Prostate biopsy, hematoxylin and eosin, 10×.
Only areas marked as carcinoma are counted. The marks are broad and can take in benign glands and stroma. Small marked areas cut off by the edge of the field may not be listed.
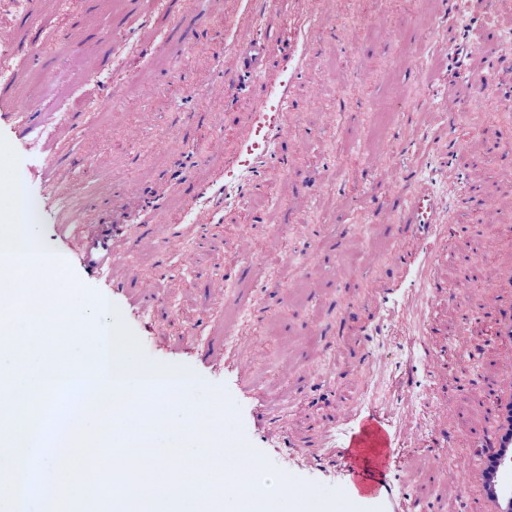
No carcinoma. Benign prostate.